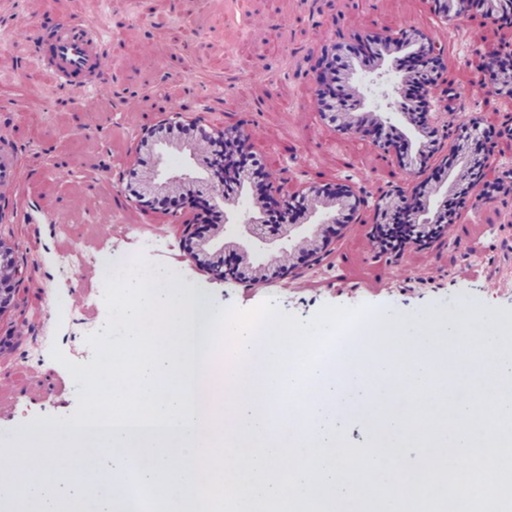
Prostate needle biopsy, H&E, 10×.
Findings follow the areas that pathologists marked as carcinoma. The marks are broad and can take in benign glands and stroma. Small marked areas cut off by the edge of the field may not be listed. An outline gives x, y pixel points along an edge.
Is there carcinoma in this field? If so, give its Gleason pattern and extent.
No carcinoma. Benign prostate.